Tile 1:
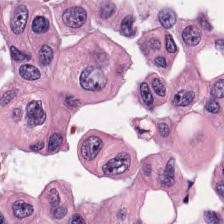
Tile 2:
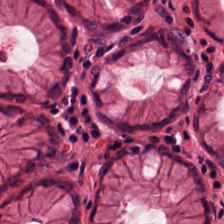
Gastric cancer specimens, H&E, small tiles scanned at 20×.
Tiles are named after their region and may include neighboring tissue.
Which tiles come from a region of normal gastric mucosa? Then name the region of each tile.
Tile 2.
Tile 1: tumor epithelium.
Tile 2: normal gastric mucosa.